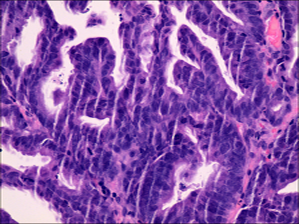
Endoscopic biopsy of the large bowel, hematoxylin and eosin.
Impression: colorectal adenocarcinoma.